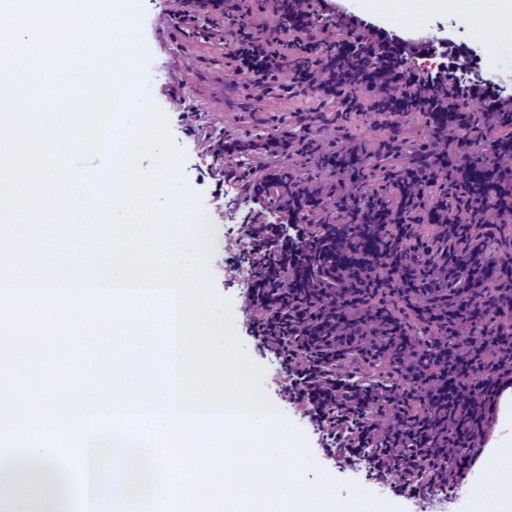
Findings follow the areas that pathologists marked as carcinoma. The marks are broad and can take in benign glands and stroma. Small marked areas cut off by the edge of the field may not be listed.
Prostate biopsy, hematoxylin and eosin, 10×.
Prostatic adenocarcinoma, Gleason pattern 5 in nearly all of the tissue.